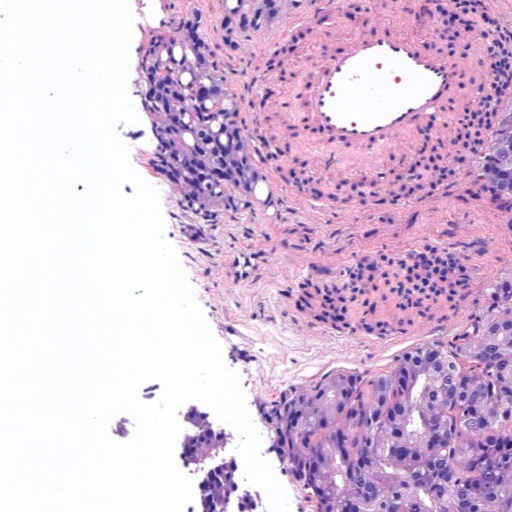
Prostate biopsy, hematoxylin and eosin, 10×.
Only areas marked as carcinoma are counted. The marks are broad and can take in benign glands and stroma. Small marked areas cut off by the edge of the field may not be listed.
Adenocarcinoma, Gleason pattern 4 in about 20% of the tissue.